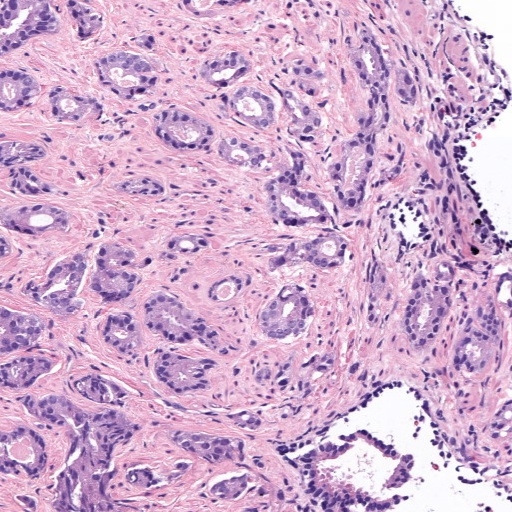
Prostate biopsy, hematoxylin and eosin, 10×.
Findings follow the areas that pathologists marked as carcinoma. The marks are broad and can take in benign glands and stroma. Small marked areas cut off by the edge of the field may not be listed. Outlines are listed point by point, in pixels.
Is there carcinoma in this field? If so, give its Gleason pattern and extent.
Yes: adenocarcinoma of the prostate, Gleason patterns 3 and 4.
Pattern 3 in about 25% and pattern 4 in under 5% of the tissue.
Pattern 3:
(299, 149) (287, 143) (286, 170) (264, 181) (264, 193) (284, 230) (283, 248) (263, 267) (243, 276) (226, 274) (216, 280) (194, 304) (183, 306) (159, 287) (142, 282) (139, 279) (141, 270) (173, 255) (199, 254) (207, 250) (213, 243) (205, 236) (184, 236) (171, 240) (155, 252) (143, 254) (116, 239) (104, 239) (98, 246) (92, 279) (93, 295) (104, 309) (99, 323) (102, 347) (78, 353) (28, 350) (19, 356) (11, 356) (0, 362) (0, 391) (16, 394) (60, 369) (120, 358) (132, 359) (168, 391) (203, 391) (213, 363) (234, 350) (240, 342) (228, 327) (213, 320) (213, 308) (223, 301) (238, 298) (247, 288) (280, 281) (282, 285) (262, 305) (258, 328) (271, 339) (285, 342) (298, 337) (311, 324) (316, 309) (311, 299) (299, 288) (282, 279) (283, 266) (297, 261) (320, 271) (335, 271) (347, 265) (351, 257) (348, 239) (328, 222) (323, 200) (316, 192) (301, 186) (304, 166)
(7, 141) (0, 146) (0, 268) (6, 263) (29, 275) (20, 294) (48, 320) (64, 323) (89, 306) (84, 288) (92, 256) (85, 251) (59, 251) (73, 218) (52, 204) (55, 184) (31, 168) (49, 148)
(0, 3) (0, 120) (15, 120) (36, 100) (59, 120) (75, 122) (107, 98) (136, 103) (156, 93) (161, 110) (151, 132) (159, 153) (197, 157) (215, 148) (239, 170) (261, 176) (276, 172) (266, 139) (279, 124) (282, 104) (243, 84) (251, 64) (245, 56) (222, 51) (150, 67) (135, 54) (86, 54) (86, 43) (101, 22) (88, 1) (64, 0) (54, 10) (48, 0)
Pattern 4:
(366, 21) (353, 24) (349, 46) (349, 70) (365, 89) (365, 106) (359, 114) (355, 131) (340, 139) (333, 157) (326, 148) (327, 112) (314, 100) (323, 91) (321, 82) (330, 74) (316, 62) (296, 56) (289, 61) (288, 84) (280, 81) (284, 98) (298, 116) (299, 143) (308, 156) (324, 167) (336, 186) (337, 203) (353, 216) (362, 211) (368, 177) (375, 161) (375, 142) (388, 125) (391, 106) (396, 102) (410, 106) (418, 103) (409, 70) (404, 65) (387, 61) (377, 30)